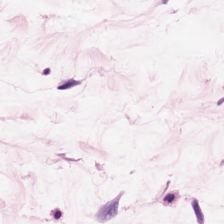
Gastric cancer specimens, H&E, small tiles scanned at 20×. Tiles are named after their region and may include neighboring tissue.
Tissue type: mucus.
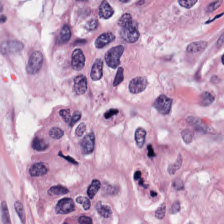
Tissue type: tumor epithelium.
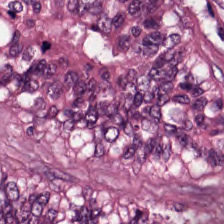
Tissue type: tumor epithelium.
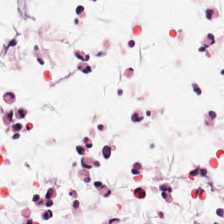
Tissue type: mucus.